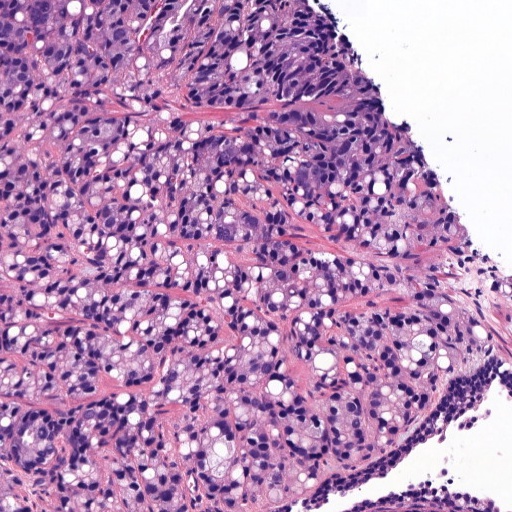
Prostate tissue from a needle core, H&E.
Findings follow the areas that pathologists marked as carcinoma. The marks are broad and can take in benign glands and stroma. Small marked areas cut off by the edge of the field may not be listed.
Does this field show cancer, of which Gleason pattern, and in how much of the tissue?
Yes: adenocarcinoma of the prostate, Gleason pattern 5.
Pattern 5 in about 25% of the tissue.